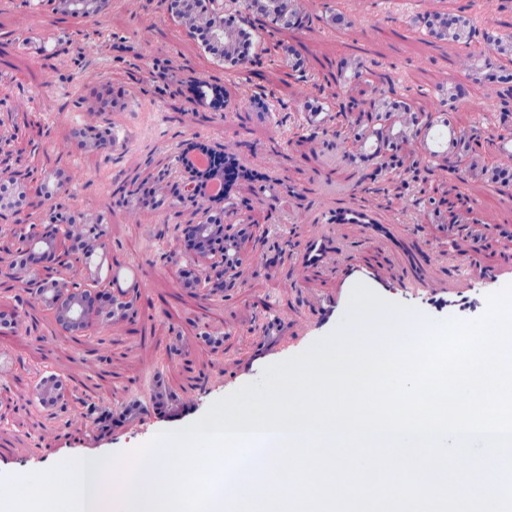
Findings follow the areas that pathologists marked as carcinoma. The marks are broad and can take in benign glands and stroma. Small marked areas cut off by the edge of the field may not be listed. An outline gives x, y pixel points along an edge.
Prostate needle biopsy, H&E, 10×.
Prostatic adenocarcinoma, Gleason pattern 4 in nearly all of the tissue.
No cribriform glands.
Pattern 4:
0,0 0,454 201,392 352,277 511,240 511,0